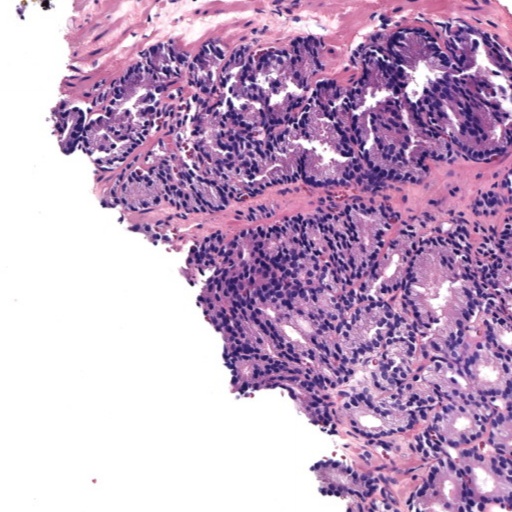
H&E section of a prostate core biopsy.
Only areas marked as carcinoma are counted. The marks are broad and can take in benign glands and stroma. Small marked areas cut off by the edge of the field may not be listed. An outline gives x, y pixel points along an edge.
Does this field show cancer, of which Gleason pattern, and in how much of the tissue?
Yes: adenocarcinoma, Gleason pattern 4.
Pattern 4 in about 75% of the tissue.
Pattern 4:
511,50 469,22 436,36 395,25 385,49 358,53 357,72 340,89 322,67 318,38 228,53 206,39 192,56 166,39 93,97 64,104 52,137 110,177 117,207 135,218 166,209 202,222 292,186 423,188 428,162 488,167 511,153 511,59 502,44
226,243 204,305 239,372 295,382 323,431 418,443 416,484 370,511 511,504 511,222 498,226 511,216 485,226 474,252 469,223 391,235 392,215 347,203